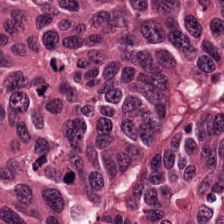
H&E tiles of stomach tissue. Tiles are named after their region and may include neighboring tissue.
Region of tumor epithelium.